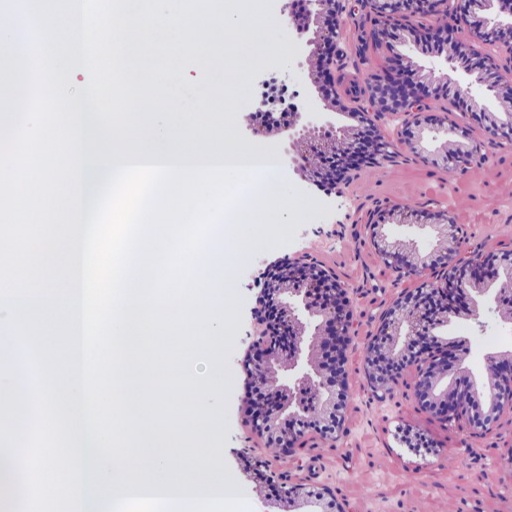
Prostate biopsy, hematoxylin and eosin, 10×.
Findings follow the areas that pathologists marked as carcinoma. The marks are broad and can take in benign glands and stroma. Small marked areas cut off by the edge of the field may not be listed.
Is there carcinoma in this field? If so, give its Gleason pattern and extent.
No carcinoma. Benign prostate.